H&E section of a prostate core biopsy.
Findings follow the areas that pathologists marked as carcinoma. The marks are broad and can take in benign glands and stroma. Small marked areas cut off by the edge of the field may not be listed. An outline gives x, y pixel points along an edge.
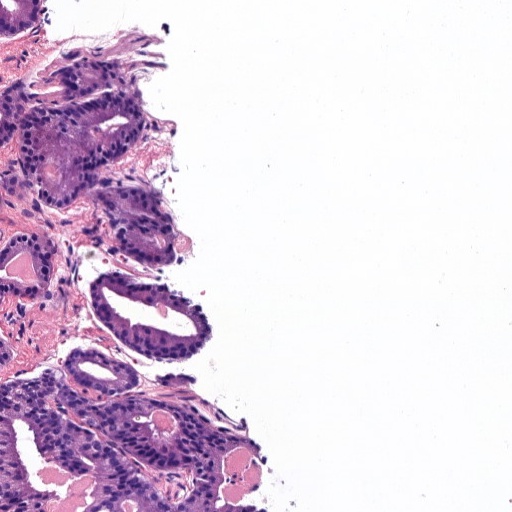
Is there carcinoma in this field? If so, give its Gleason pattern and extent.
Yes: prostatic adenocarcinoma, Gleason pattern 4.
Pattern 4 in about 30% of the tissue.
Pattern 4:
(0, 381) (1, 511) (234, 511) (220, 504) (220, 462) (253, 451) (250, 437) (151, 392) (83, 402) (51, 369)
(0, 0) (0, 45) (16, 45) (31, 38) (39, 27) (41, 18) (37, 1)